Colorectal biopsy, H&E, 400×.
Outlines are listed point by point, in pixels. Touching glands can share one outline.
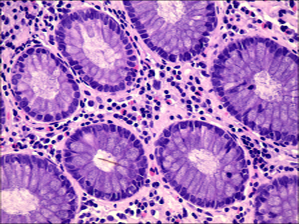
Crypts:
0,157 0,223 72,223 77,197 57,165 36,155
27,45 14,57 11,68 15,100 34,119 63,120 78,109 79,88 51,49
63,15 55,29 55,39 63,55 89,85 101,91 127,88 135,81 138,61 134,48 113,18 95,8
78,128 62,148 67,170 84,191 111,201 134,193 145,179 146,167 134,135 112,124
123,0 145,42 172,61 198,53 216,24 211,0
155,141 155,157 165,177 188,201 217,207 243,199 247,177 243,151 225,131 202,121 171,124
231,41 214,61 212,73 224,106 262,136 283,146 296,144 298,56 265,38
298,176 288,175 278,178 260,192 255,199 258,223 298,223
Findings: benign colorectal glands without dysplasia.